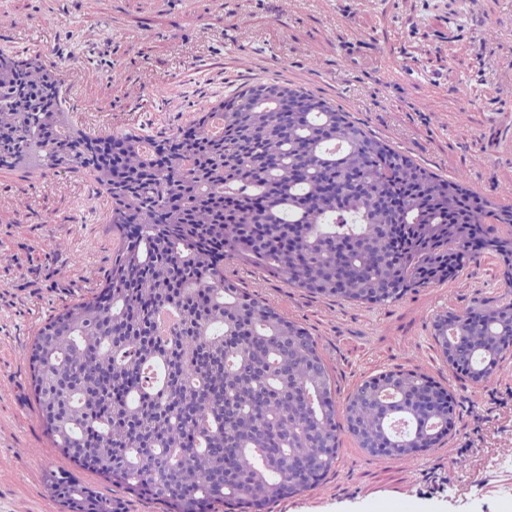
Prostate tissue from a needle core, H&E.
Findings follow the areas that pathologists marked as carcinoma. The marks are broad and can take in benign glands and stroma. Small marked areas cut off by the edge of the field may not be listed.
Prostatic adenocarcinoma, Gleason pattern 4 in about 70% of the tissue.
Cribriform glands are present.